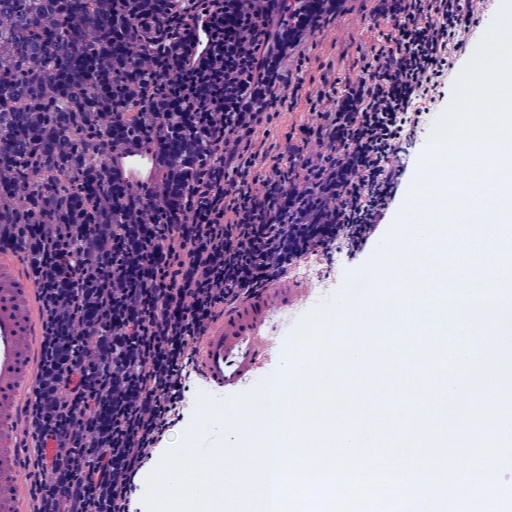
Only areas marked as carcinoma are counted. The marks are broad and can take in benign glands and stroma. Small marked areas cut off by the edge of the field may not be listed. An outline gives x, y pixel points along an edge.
Prostate biopsy, hematoxylin and eosin, 10×.
Diagnosis: prostatic adenocarcinoma
Gleason pattern 5: about 60% of the tissue
Pattern 5:
0,12 0,256 106,245 182,268 221,239 253,138 325,0
53,263 24,291 21,316 41,378 44,511 143,511 141,471 177,423 164,330 150,297 126,279